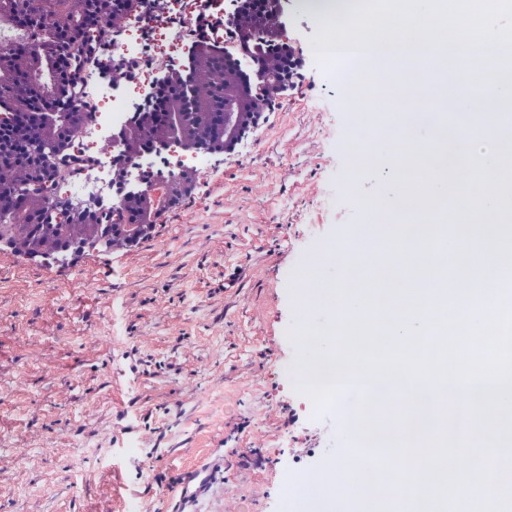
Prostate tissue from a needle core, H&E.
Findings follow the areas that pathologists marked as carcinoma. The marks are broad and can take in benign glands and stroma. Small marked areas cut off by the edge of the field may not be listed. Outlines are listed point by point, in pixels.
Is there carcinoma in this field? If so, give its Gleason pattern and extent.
Yes: prostatic adenocarcinoma, Gleason pattern 4.
Pattern 4 in about 30% of the tissue.
There is a cribriform component.
Pattern 4:
0,248 42,268 93,262 138,246 213,190 299,81 292,29 277,4 248,0 238,8 239,52 258,66 258,78 246,81 231,58 200,46 188,76 171,70 148,118 119,137 129,160 221,158 207,172 178,179 126,174 131,185 92,209 56,188 53,158 86,115 65,90 89,47 143,0 0,0